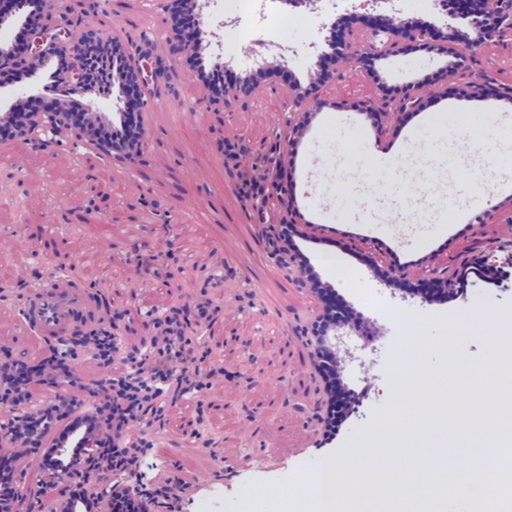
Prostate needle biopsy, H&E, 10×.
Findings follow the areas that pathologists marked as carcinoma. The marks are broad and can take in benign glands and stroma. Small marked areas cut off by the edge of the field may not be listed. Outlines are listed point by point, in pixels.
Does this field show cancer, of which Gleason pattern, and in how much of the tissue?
Benign prostatic tissue; no carcinoma.